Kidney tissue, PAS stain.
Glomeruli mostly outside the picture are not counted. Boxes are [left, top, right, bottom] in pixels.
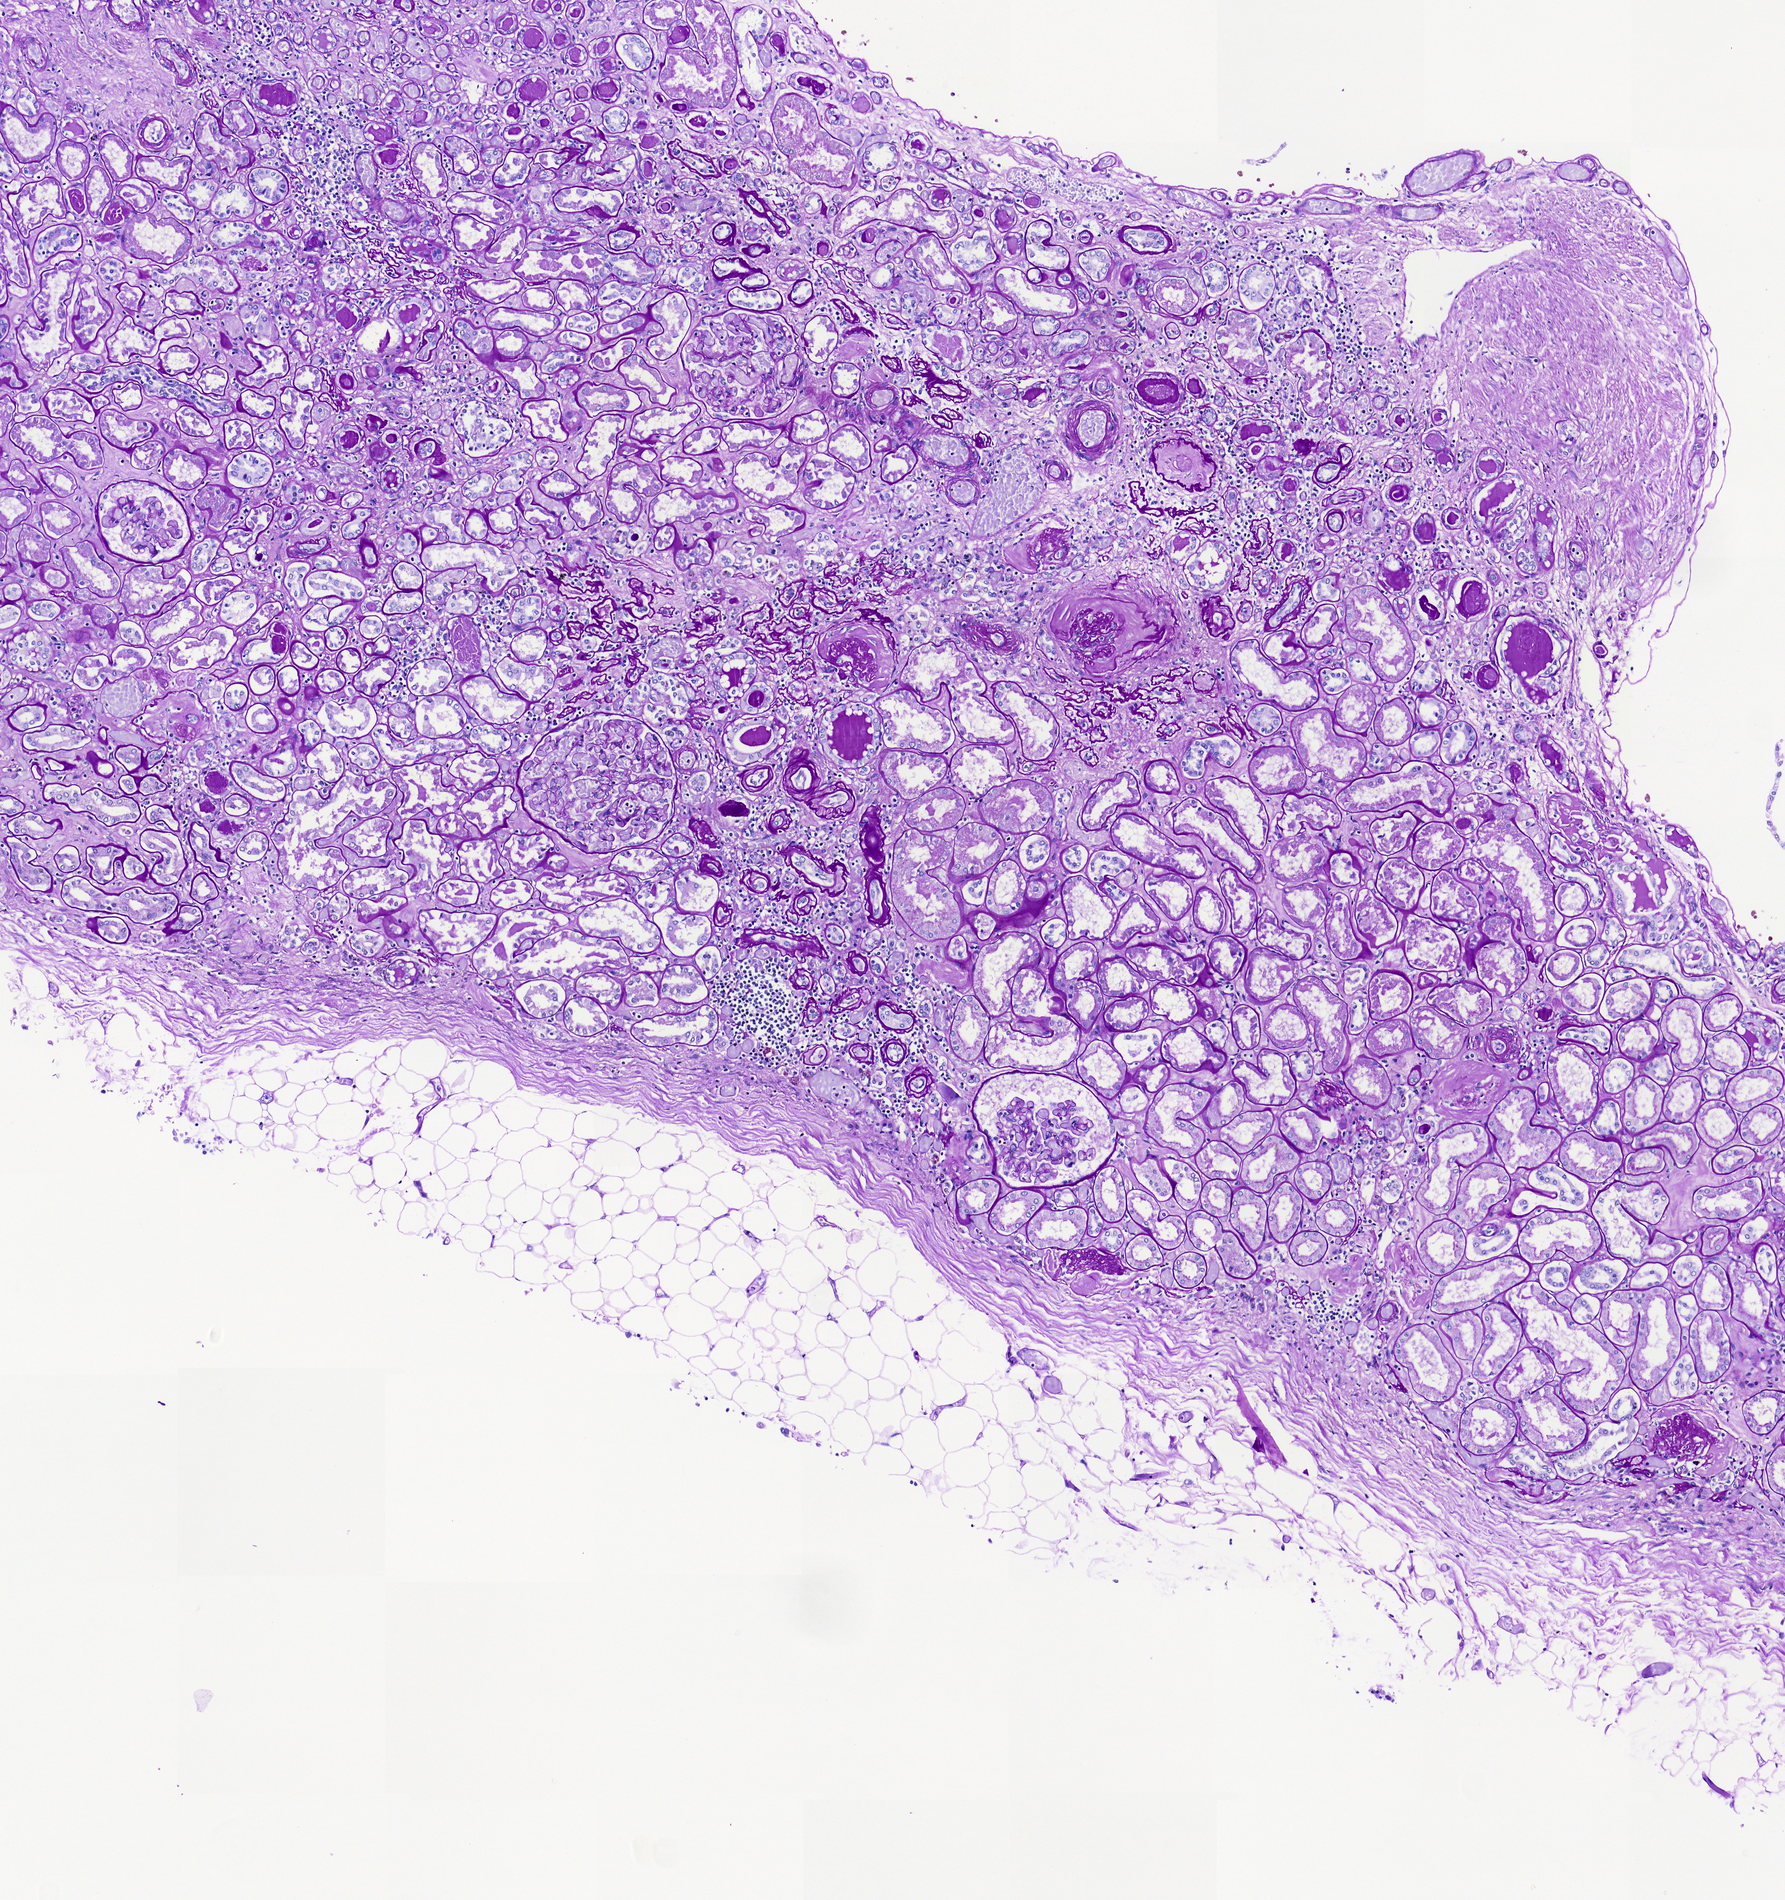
Non-sclerosed glomerulus: [98, 480, 191, 563]
Non-sclerosed glomerulus: [511, 710, 678, 854]
Non-sclerosed glomerulus: [682, 309, 803, 421]
Sclerotic glomerulus: [814, 616, 898, 691]
Non-sclerosed glomerulus: [974, 1070, 1124, 1188]
Sclerotic glomerulus: [1048, 584, 1170, 676]
Sclerotic glomerulus: [1423, 1058, 1506, 1119]
Sclerotic glomerulus: [1494, 613, 1567, 718]
Sclerotic glomerulus: [1643, 1404, 1745, 1483]
9 glomeruli: 4 non-sclerosed and 5 sclerotic, so 56% are sclerotic.